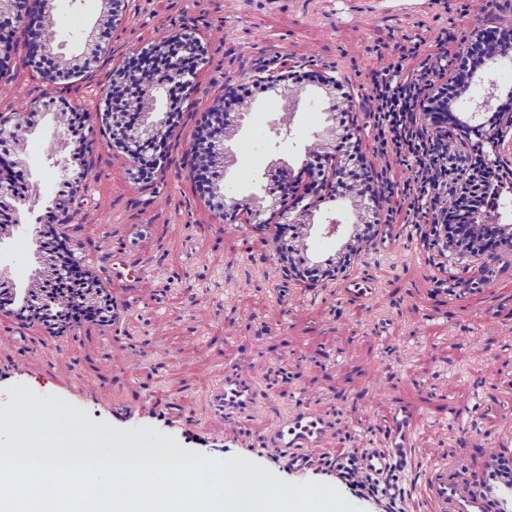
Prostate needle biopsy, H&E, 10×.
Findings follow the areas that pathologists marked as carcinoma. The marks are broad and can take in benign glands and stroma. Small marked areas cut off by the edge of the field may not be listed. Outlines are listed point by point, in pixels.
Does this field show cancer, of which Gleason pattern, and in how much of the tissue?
No carcinoma. Benign prostate.